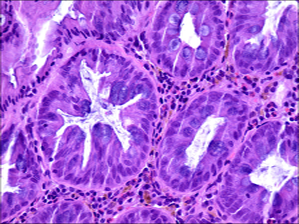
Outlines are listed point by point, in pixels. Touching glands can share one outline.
Colorectal biopsy, H&E, 400×.
Diagnosis: serrated adenoma.
Glands:
0,116 8,101 46,77 63,41 91,33 111,42 148,0 0,0
13,126 0,135 0,218 27,203 38,178 23,133
86,206 75,201 61,201 31,215 24,223 92,223
80,51 60,69 39,110 42,150 73,184 91,178 114,186 147,157 154,95 129,60
116,223 175,223 174,219 169,215 152,208 139,208 121,215
166,0 154,21 152,49 175,75 193,75 210,65 218,56 217,48 224,44 217,17 218,0
243,101 229,94 205,92 183,106 161,143 157,160 160,176 168,185 195,190 210,173 215,173 247,117
267,121 231,162 220,195 226,211 241,223 298,223 298,124
240,0 231,43 236,47 235,61 240,71 272,70 285,64 298,45 298,0